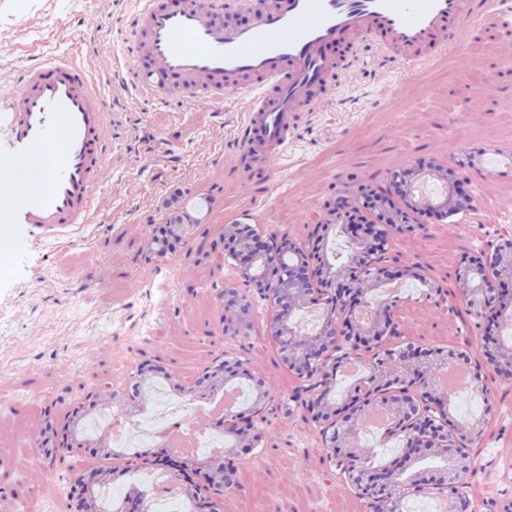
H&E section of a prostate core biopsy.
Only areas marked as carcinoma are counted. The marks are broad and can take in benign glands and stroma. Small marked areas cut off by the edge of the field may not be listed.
Adenocarcinoma, Gleason pattern 4 in about 50% of the tissue.
Cribriform pattern: absent.